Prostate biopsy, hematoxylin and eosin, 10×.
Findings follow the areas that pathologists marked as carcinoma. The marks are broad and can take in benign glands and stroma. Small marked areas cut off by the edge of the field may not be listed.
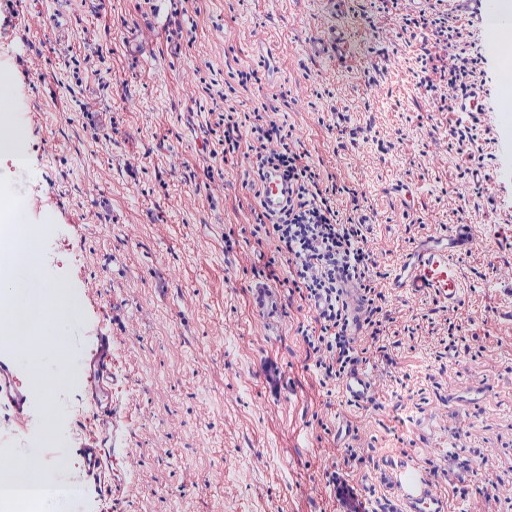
Adenocarcinoma of the prostate, Gleason pattern 5 in about 35% of the tissue.